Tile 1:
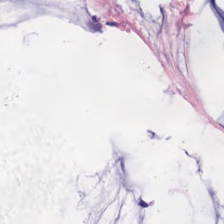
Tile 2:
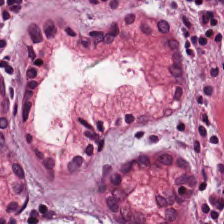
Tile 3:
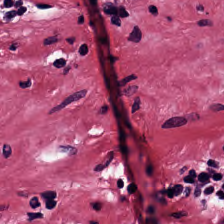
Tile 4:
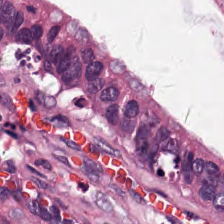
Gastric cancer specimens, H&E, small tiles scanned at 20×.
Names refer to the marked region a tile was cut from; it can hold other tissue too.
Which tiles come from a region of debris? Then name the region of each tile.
None of them.
Tile 1: mucus.
Tile 2: normal mucosa.
Tile 3: muscle.
Tile 4: tumor epithelium.